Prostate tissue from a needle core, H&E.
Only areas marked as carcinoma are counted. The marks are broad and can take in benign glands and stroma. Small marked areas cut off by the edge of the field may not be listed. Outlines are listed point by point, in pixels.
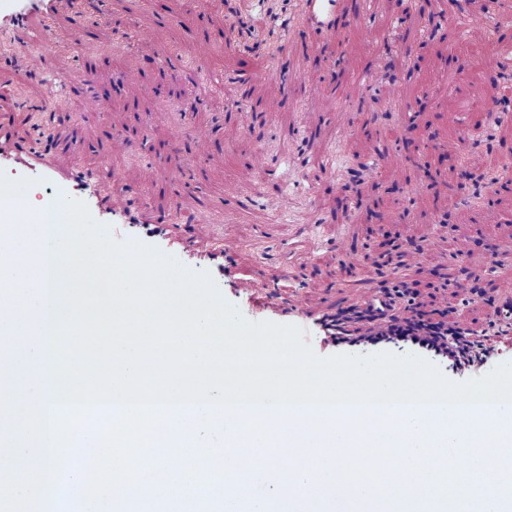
No carcinoma. Benign prostate.